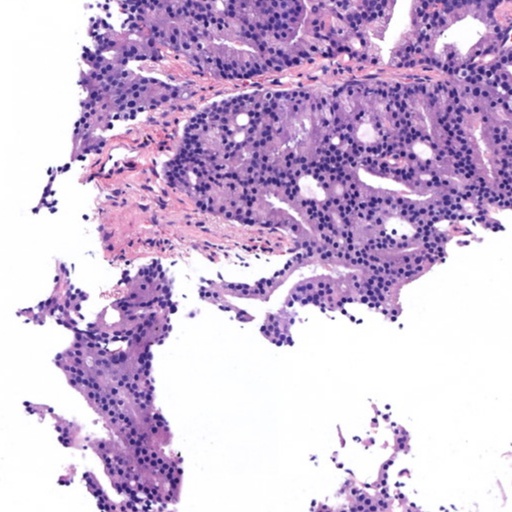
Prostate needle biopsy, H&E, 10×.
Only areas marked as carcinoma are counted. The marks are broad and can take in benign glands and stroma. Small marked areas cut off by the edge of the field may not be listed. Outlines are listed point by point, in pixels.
Prostatic adenocarcinoma, Gleason pattern 4 in about 55% of the tissue.
Cribriform glands are present.
Pattern 4:
103,0 135,46 222,88 165,162 193,203 402,279 486,203 511,204 511,46 495,18 511,0